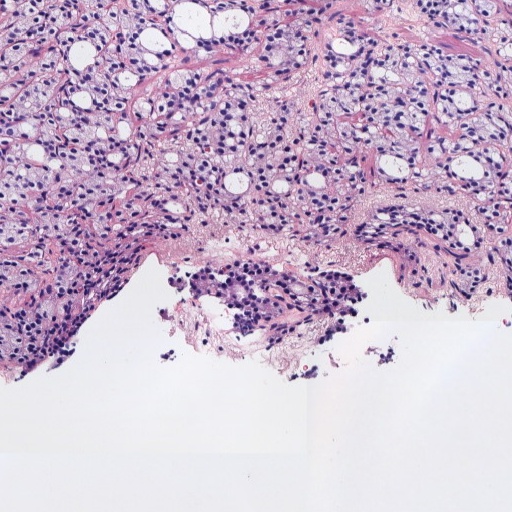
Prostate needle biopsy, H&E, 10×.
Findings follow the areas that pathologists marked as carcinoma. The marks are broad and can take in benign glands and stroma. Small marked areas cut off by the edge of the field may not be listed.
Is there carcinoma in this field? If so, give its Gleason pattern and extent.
Yes: adenocarcinoma, Gleason pattern 4.
Pattern 4 in nearly all of the tissue.
No cribriform glands.